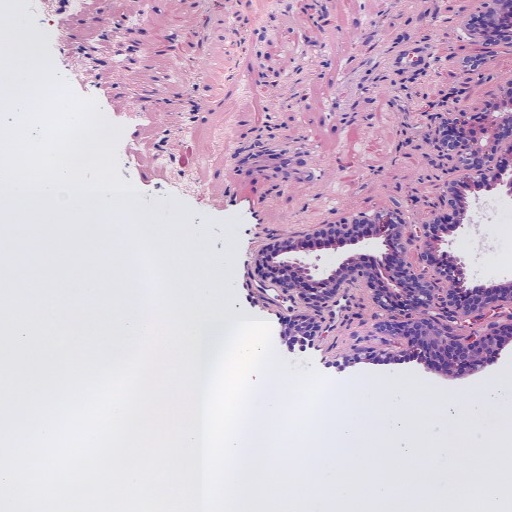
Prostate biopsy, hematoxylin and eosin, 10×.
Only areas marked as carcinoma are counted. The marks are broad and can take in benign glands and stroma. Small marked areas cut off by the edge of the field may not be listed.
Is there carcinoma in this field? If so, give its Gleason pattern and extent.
No carcinoma. Benign prostate.